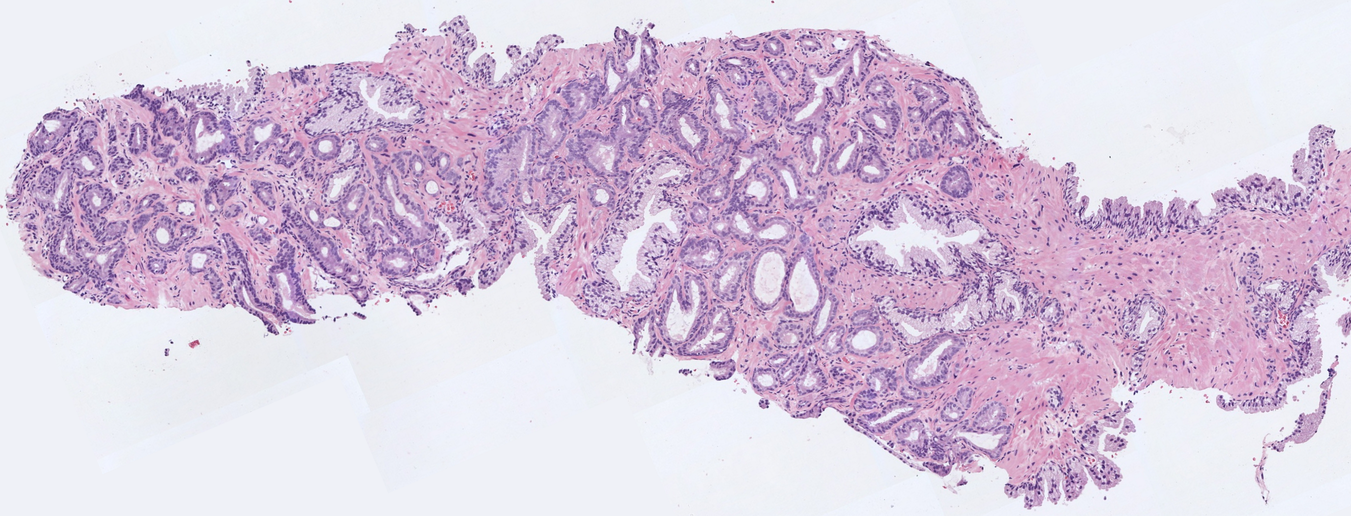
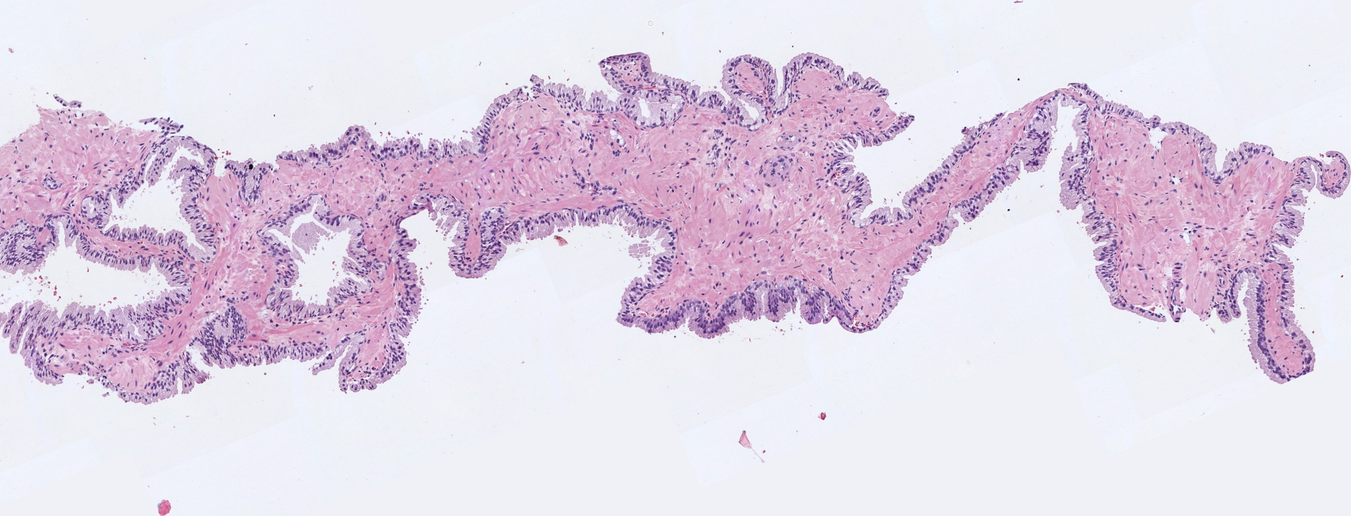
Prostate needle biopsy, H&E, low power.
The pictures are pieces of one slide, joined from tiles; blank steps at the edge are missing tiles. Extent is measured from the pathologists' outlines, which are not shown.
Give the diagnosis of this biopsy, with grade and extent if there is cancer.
Adenocarcinoma of the prostate, Gleason score 3+3=6, grade group 1.
Carcinoma involves about 25% of the tissue.